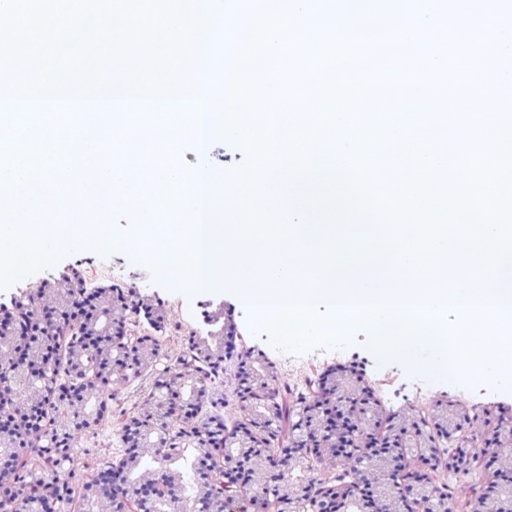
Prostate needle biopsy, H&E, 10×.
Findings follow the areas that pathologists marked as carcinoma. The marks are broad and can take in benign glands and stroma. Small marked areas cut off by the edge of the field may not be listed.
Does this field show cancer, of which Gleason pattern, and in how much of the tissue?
Yes: adenocarcinoma of the prostate, Gleason pattern 4.
Pattern 4 in nearly all of the tissue.
No cribriform glands.